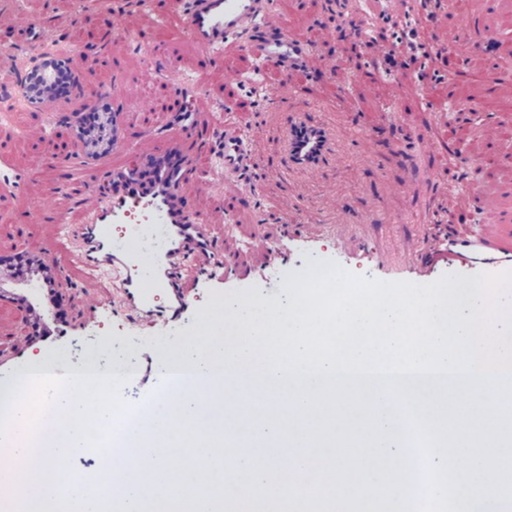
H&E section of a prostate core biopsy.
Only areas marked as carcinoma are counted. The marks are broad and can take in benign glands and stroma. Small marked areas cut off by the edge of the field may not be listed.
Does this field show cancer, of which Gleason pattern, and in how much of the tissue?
No carcinoma. Benign prostate.